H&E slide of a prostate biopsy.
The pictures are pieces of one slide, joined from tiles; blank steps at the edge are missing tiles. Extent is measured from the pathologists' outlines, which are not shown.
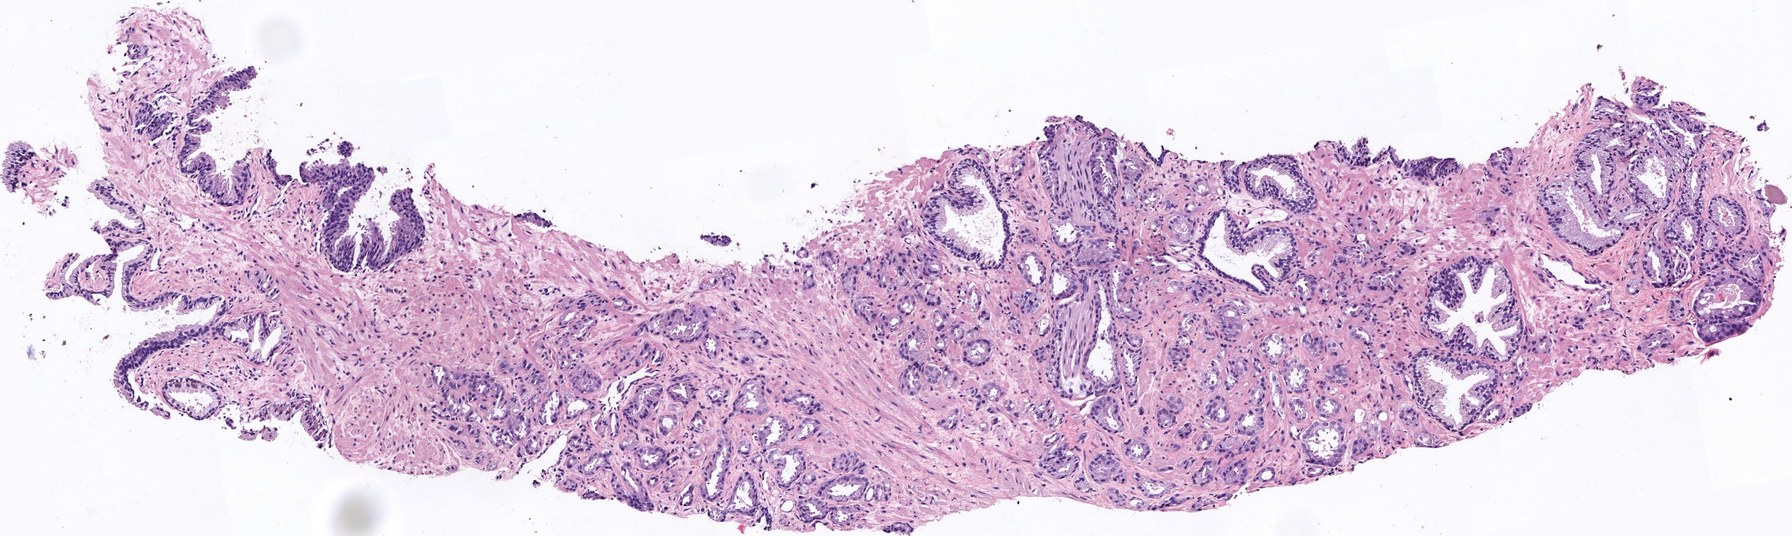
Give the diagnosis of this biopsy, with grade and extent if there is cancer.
Adenocarcinoma, Gleason score 3+3=6, grade group 1.
Carcinoma involves about 50% of the tissue.